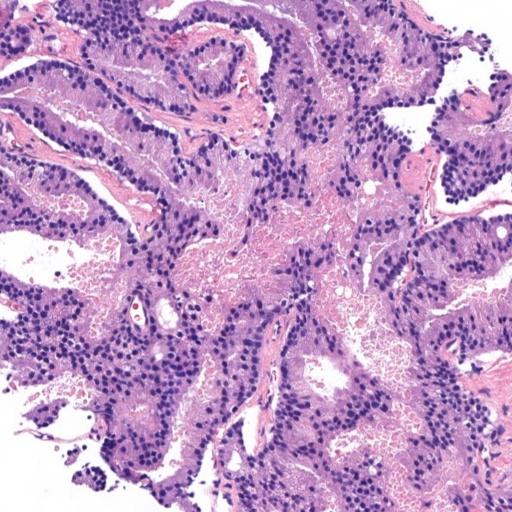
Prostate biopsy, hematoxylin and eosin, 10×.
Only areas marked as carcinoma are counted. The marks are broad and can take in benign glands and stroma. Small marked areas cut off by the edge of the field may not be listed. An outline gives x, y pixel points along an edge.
Diagnosis: prostatic adenocarcinoma
Gleason pattern 4: about 90% of the tissue
Pattern 4:
59,0 80,42 0,78 0,237 65,266 0,265 25,319 0,321 2,368 96,383 110,461 176,511 211,511 211,455 229,511 511,511 467,373 511,352 511,211 452,221 440,156 371,117 444,99 436,37 394,0